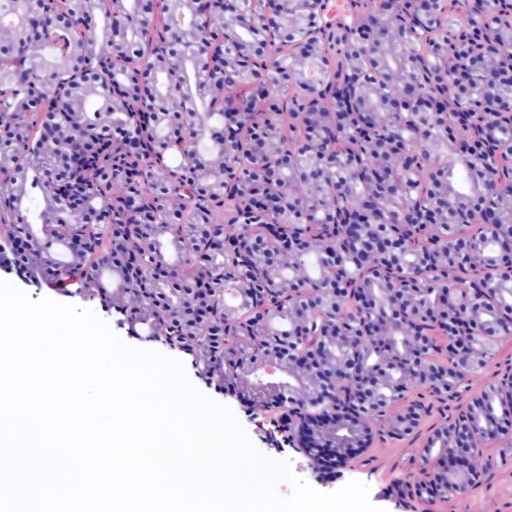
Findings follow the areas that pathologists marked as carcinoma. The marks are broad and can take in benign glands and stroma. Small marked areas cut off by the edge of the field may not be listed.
Prostate needle biopsy, H&E, 10×.
Diagnosis: adenocarcinoma
Gleason pattern 4: about 90% of the tissue
Cribriform pattern: absent.